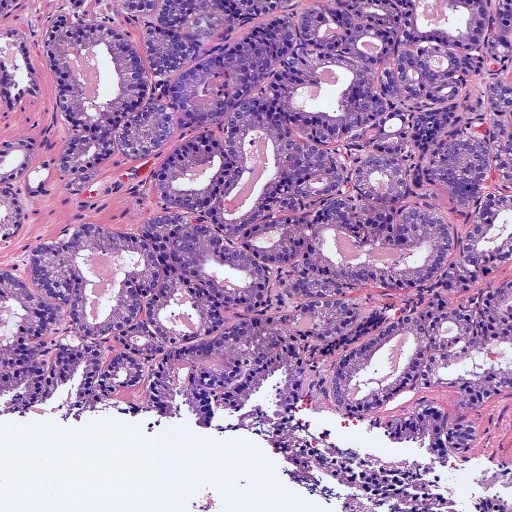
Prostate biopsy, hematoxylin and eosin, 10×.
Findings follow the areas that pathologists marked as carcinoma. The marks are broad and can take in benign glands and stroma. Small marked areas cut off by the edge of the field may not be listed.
Diagnosis: adenocarcinoma
Gleason pattern 3: nearly all of the tissue